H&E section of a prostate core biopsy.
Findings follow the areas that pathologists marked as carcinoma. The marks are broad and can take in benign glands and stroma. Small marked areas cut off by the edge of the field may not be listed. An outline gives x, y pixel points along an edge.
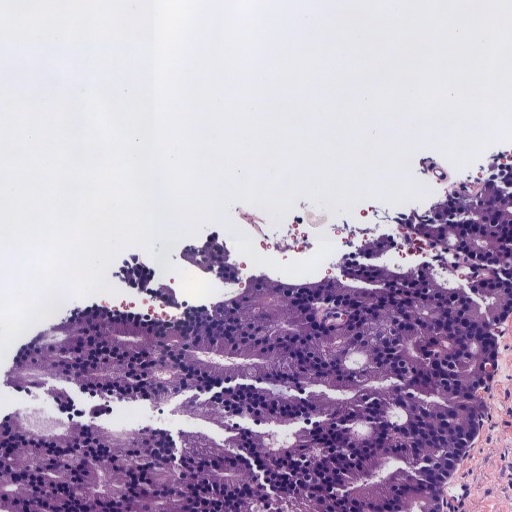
Adenocarcinoma of the prostate, Gleason pattern 4 in about 80% of the tissue.
There is a cribriform component.
Pattern 4:
511,165 316,286 252,282 206,313 51,327 14,359 21,373 230,439 21,414 0,427 0,511 450,511 511,323